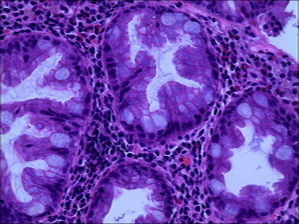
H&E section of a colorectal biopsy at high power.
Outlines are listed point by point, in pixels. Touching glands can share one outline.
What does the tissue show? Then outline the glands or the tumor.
Serrated adenoma.
Glands:
(51, 36) (0, 43) (0, 223) (33, 223) (56, 208) (87, 116) (85, 62)
(163, 175) (137, 163) (118, 166) (97, 184) (98, 194) (87, 223) (168, 223) (172, 196)
(137, 5) (112, 19) (103, 53) (119, 121) (140, 137) (163, 144) (207, 116) (218, 68) (194, 18) (162, 6)
(186, 0) (197, 8) (231, 21) (241, 21) (263, 12) (269, 18) (264, 26) (268, 35) (276, 35) (288, 20) (294, 18) (293, 14) (284, 10) (288, 0)
(266, 89) (246, 89) (230, 102) (210, 140) (211, 198) (234, 217) (269, 216) (298, 180) (298, 120)